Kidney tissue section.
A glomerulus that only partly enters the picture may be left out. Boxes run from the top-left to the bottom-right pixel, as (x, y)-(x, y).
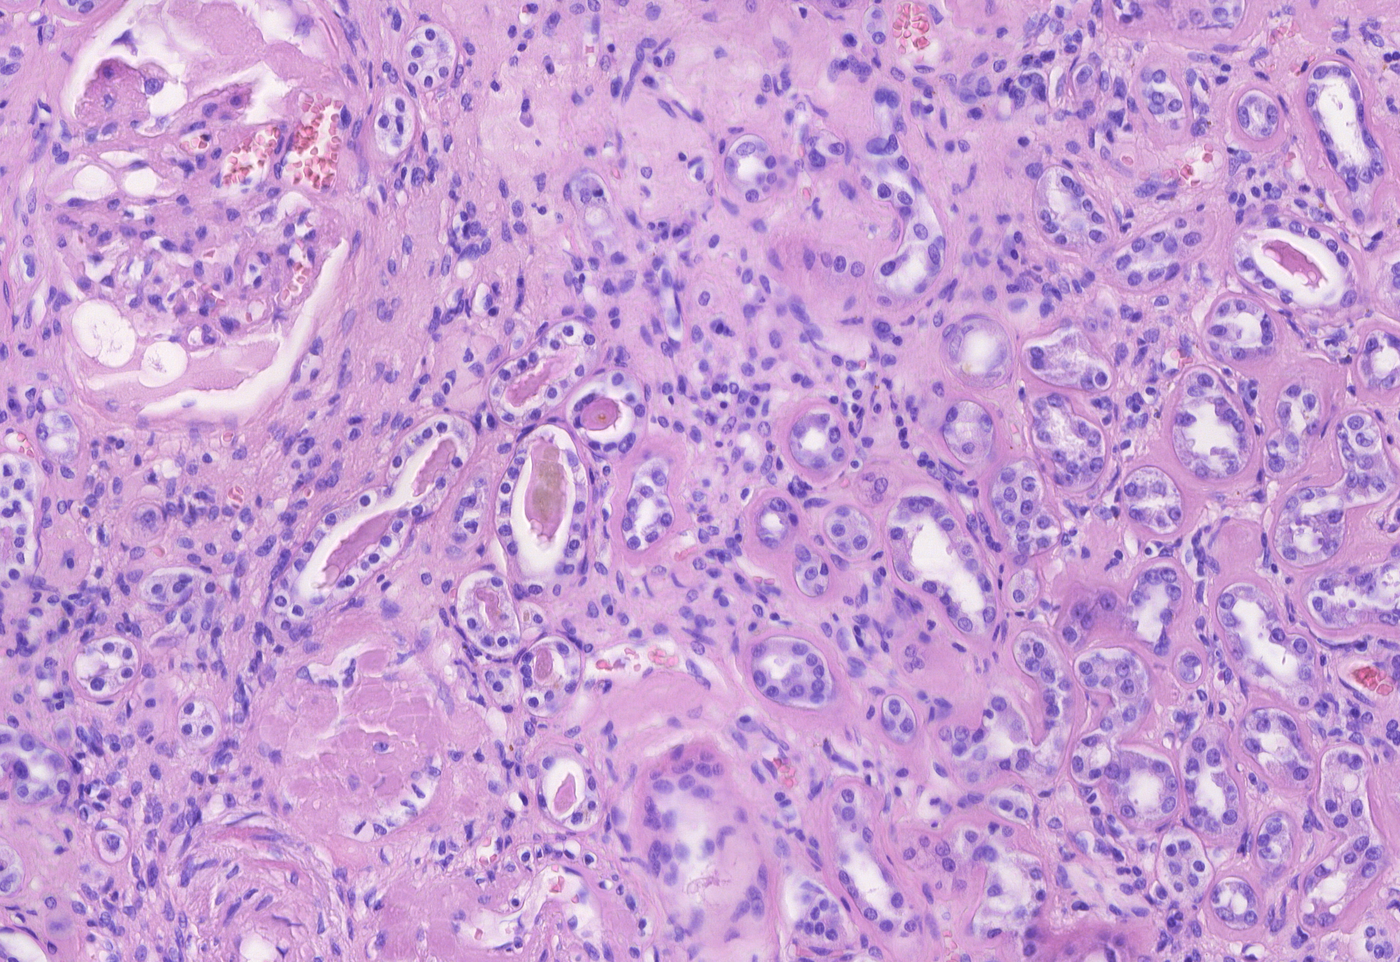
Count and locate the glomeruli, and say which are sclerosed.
One normal glomerulus.
Normal:
- (20, 0)-(376, 432) (cut by the edge)